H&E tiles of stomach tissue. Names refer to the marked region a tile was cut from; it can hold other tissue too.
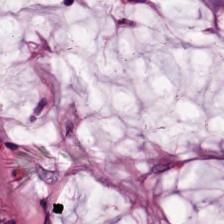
Mucin.